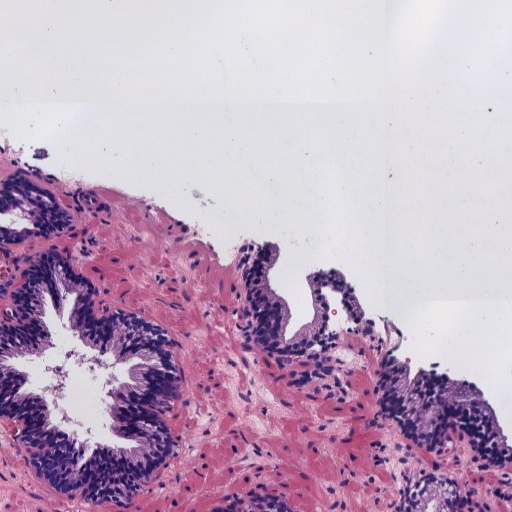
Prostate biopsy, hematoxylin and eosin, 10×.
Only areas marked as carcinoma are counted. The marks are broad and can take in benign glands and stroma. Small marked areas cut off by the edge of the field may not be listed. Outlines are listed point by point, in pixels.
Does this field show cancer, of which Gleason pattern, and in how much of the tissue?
Benign prostatic tissue; no carcinoma.